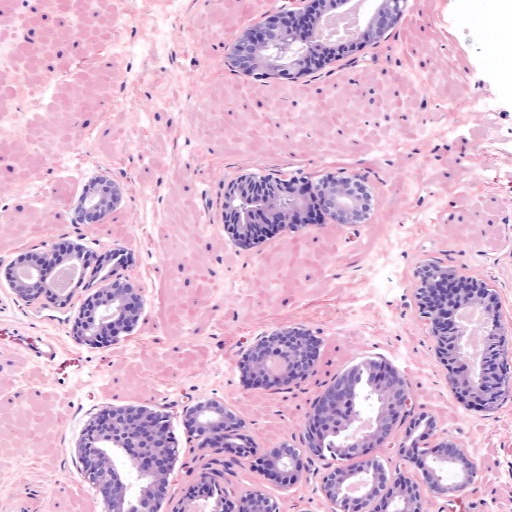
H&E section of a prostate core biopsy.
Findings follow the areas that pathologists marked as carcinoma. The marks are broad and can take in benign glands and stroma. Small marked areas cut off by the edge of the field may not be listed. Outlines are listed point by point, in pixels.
Adenocarcinoma of the prostate, Gleason pattern 3 in about 30% and pattern 4 in under 5% of the tissue.
Pattern 3:
(496, 296) (434, 258) (411, 266) (407, 304) (445, 378) (426, 404) (410, 401) (386, 355) (358, 356) (319, 379) (325, 347) (314, 331) (264, 330) (236, 348) (228, 399) (202, 397) (176, 412) (92, 409) (74, 432) (75, 471) (106, 511) (420, 511) (425, 500) (471, 491) (478, 476) (464, 448) (426, 440) (438, 425) (505, 399)
(410, 0) (315, 0) (269, 13) (232, 44) (227, 69) (266, 81) (319, 78) (386, 47) (407, 24)
Pattern 4:
(95, 246) (89, 241) (61, 238) (48, 247) (45, 255) (17, 254) (4, 263) (6, 287) (25, 304) (35, 304) (40, 297) (54, 310) (70, 310) (77, 304) (96, 265)